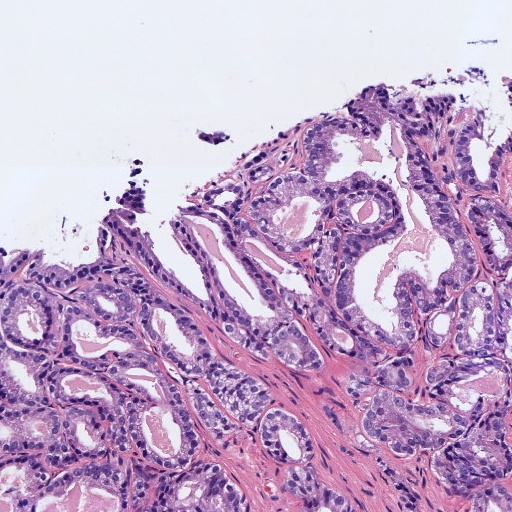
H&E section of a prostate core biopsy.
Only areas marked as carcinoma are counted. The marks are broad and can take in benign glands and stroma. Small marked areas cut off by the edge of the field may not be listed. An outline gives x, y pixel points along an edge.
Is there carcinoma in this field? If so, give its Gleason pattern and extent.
Yes: adenocarcinoma of the prostate, Gleason pattern 3.
Pattern 3 in nearly all of the tissue.
Pattern 3:
511,72 367,82 187,182 157,224 197,284 143,227 137,155 79,259 0,243 0,511 511,511 511,127 468,96 511,109